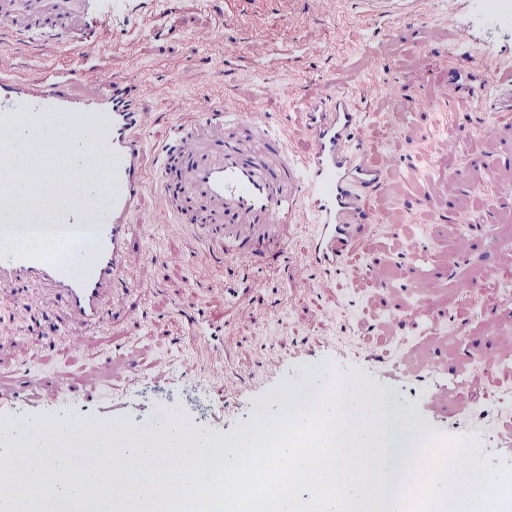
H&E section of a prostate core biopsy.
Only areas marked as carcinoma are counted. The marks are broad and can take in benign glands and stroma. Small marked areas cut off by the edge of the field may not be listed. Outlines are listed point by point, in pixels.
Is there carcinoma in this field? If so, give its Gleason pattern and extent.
Benign prostatic tissue; no carcinoma.